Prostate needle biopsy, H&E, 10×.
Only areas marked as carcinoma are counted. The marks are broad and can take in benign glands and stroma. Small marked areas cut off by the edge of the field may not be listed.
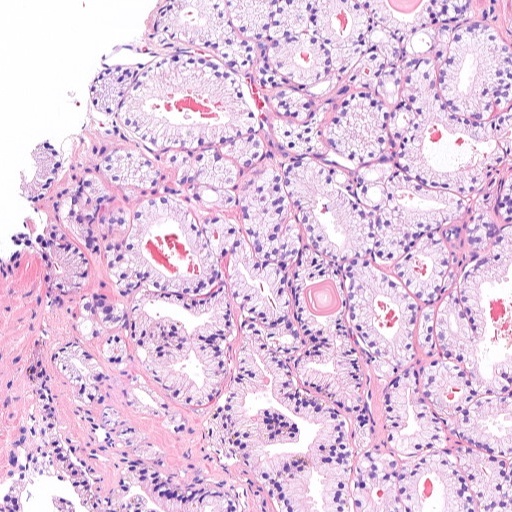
Adenocarcinoma, Gleason pattern 3 in about 85% of the tissue.